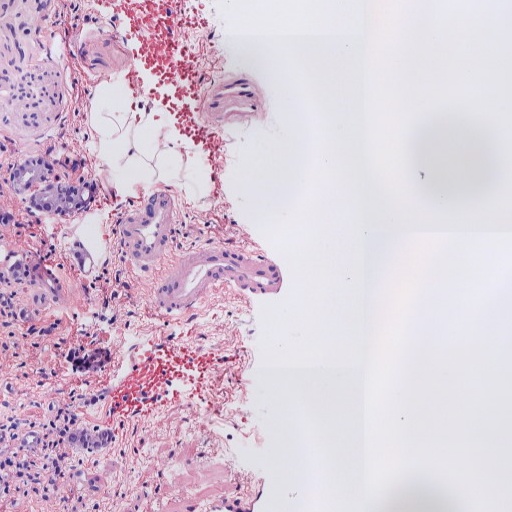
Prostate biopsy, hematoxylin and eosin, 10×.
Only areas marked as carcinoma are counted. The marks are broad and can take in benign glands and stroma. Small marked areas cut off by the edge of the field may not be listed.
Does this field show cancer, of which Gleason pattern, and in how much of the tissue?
Yes: adenocarcinoma of the prostate, Gleason pattern 3.
Pattern 3 in about 20% of the tissue.